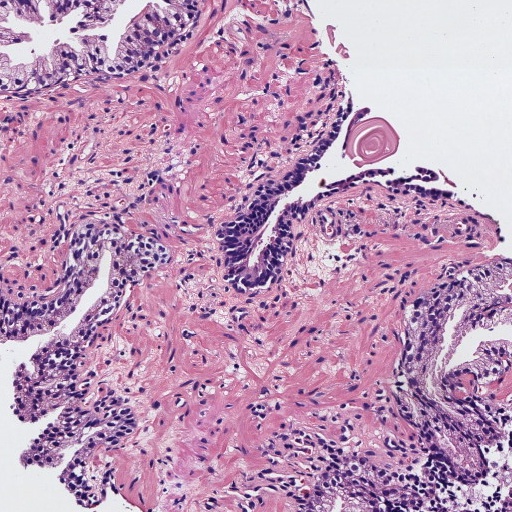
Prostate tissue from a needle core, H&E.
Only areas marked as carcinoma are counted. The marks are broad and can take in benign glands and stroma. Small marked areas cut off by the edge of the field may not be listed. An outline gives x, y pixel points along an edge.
No carcinoma. Benign prostate.